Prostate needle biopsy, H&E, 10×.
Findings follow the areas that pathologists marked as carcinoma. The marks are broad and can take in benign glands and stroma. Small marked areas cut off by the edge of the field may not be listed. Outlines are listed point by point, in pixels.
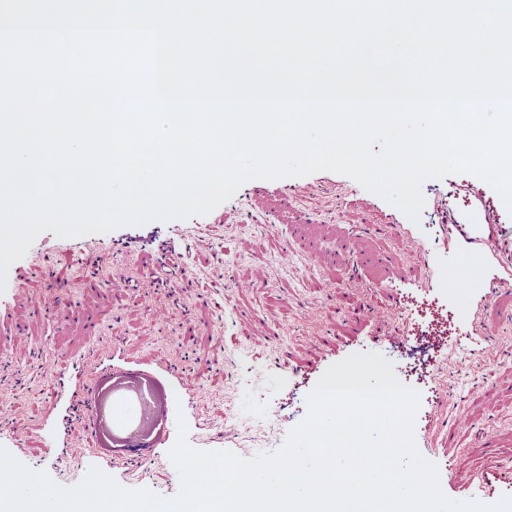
No carcinoma. Benign prostate.